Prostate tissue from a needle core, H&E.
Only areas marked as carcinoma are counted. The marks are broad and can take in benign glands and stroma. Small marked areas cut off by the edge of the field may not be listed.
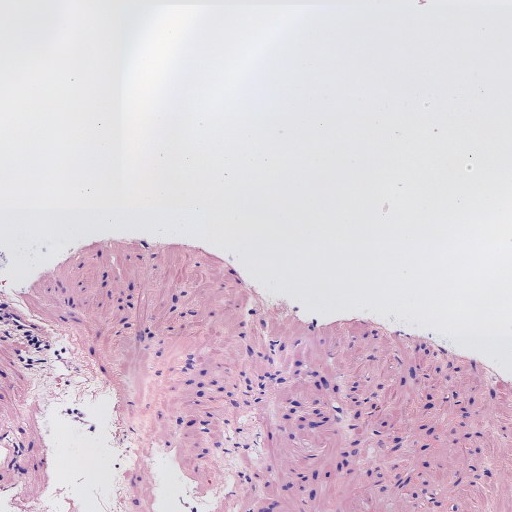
Benign prostatic tissue; no carcinoma.